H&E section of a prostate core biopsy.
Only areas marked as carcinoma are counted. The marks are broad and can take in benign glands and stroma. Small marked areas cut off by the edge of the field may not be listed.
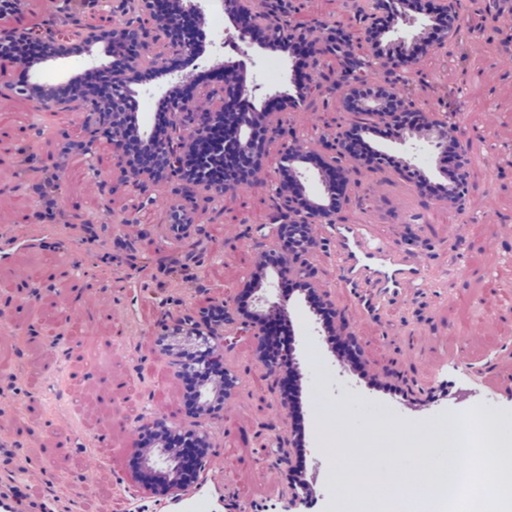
Benign prostatic tissue; no carcinoma.